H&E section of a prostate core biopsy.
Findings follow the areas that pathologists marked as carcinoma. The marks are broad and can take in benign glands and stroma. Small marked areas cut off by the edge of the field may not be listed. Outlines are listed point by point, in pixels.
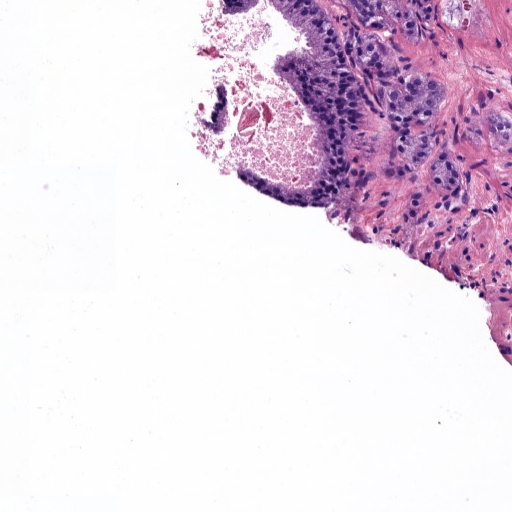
Prostatic adenocarcinoma, Gleason pattern 4 in about 20% of the tissue.
No cribriform glands.
Pattern 4:
(340, 0) (360, 26) (353, 45) (355, 66) (366, 79) (380, 84) (377, 95) (392, 128) (385, 179) (398, 182) (420, 172) (429, 187) (444, 196) (461, 185) (460, 162) (467, 150) (499, 151) (511, 143) (511, 115) (487, 110) (478, 120) (468, 113) (447, 128) (434, 128) (433, 120) (448, 99) (443, 80) (425, 70) (403, 72) (388, 37) (416, 46) (434, 23) (435, 3) (440, 0)